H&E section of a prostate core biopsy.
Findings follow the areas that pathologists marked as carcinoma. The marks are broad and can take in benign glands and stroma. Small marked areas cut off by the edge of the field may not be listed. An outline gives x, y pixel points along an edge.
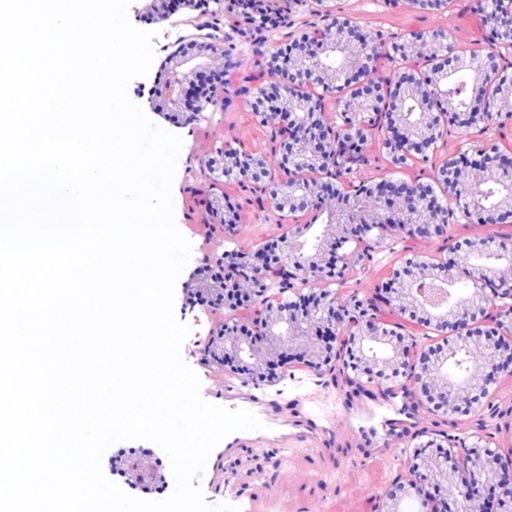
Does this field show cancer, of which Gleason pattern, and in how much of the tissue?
Yes: adenocarcinoma of the prostate, Gleason pattern 3.
Pattern 3 in about 90% of the tissue.
Pattern 3:
(156, 0) (145, 99) (186, 134) (179, 304) (209, 370) (321, 409) (370, 511) (511, 511) (511, 0)